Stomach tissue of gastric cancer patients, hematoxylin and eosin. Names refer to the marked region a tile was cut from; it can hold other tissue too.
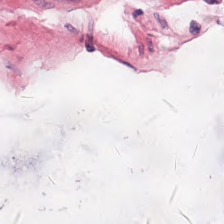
Mucus.
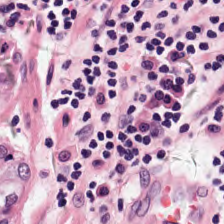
Lymphocyte aggregate.
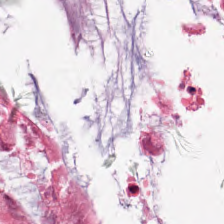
Mucus.
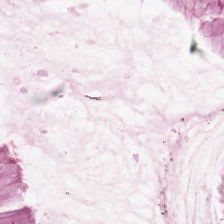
Mucus.